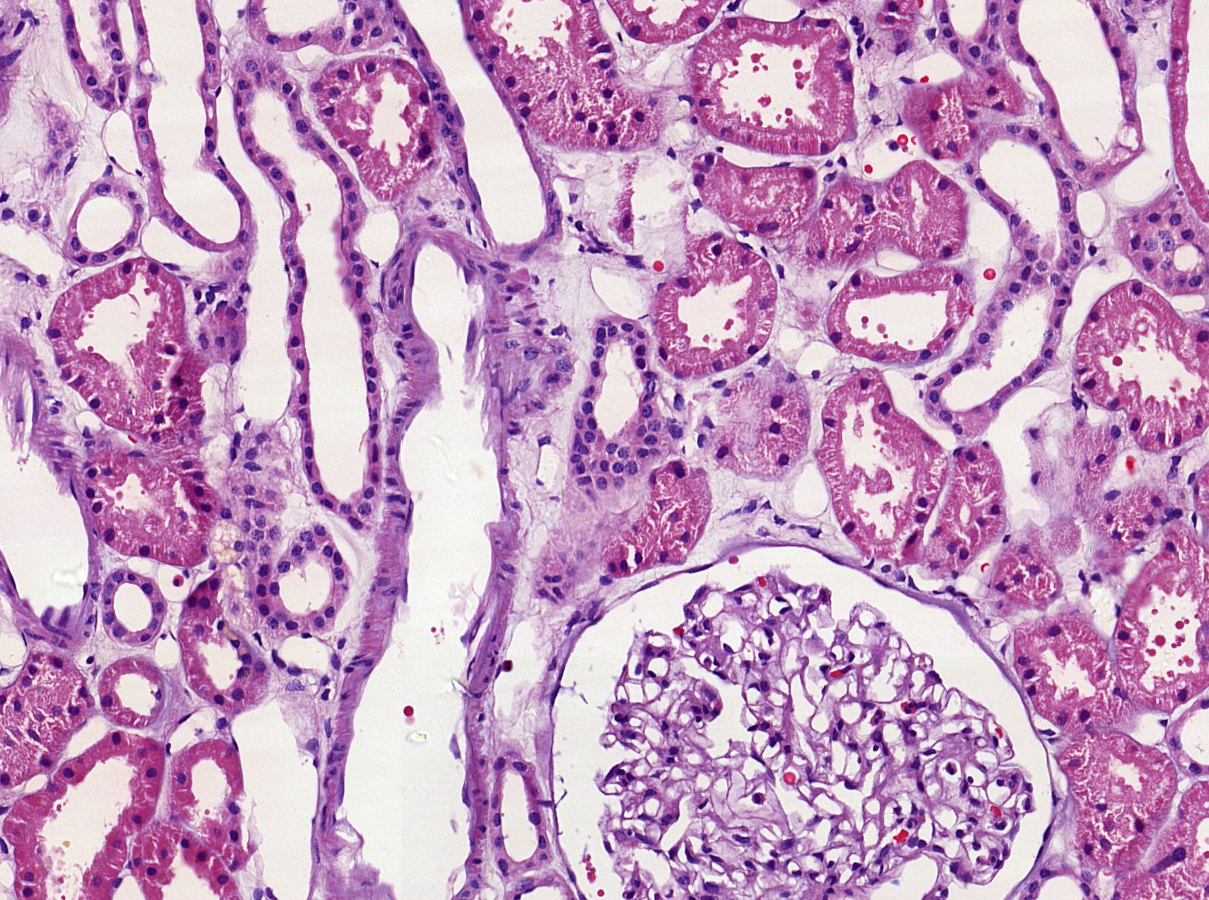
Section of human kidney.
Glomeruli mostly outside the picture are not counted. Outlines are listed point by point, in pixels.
One non-sclerosed glomerulus.
Non-sclerosed:
- 1076,723 999,589 858,520 703,535 564,609 526,757 547,899 1038,899 (cut by the edge)